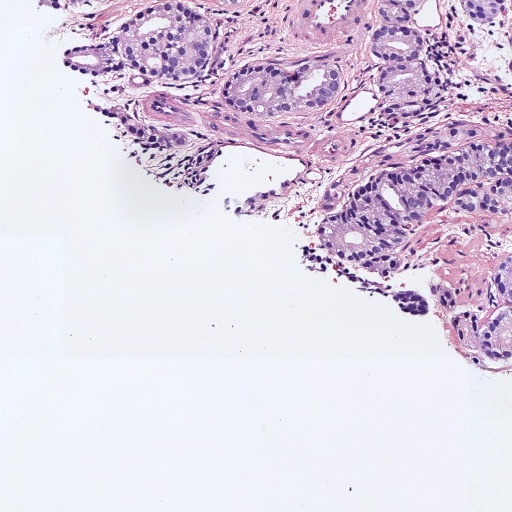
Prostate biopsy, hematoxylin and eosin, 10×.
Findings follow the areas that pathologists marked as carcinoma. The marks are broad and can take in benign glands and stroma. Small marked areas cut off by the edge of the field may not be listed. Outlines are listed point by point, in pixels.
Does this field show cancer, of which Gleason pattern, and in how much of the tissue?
Yes: adenocarcinoma, Gleason pattern 3.
Pattern 3 in about 10% of the tissue.
Pattern 3:
(511, 0) (465, 0) (468, 8) (465, 22) (449, 38) (440, 40) (425, 38) (417, 28) (400, 23) (373, 28) (363, 40) (361, 49) (369, 58) (379, 61) (368, 75) (365, 87) (374, 96) (389, 103) (436, 98) (442, 92) (443, 70) (453, 46) (464, 31) (486, 23) (505, 26) (509, 31) (507, 50) (499, 68) (507, 73) (511, 82)
(511, 255) (496, 270) (490, 283) (490, 296) (478, 315) (465, 308) (456, 312) (453, 319) (464, 349) (479, 360) (499, 366) (511, 366)